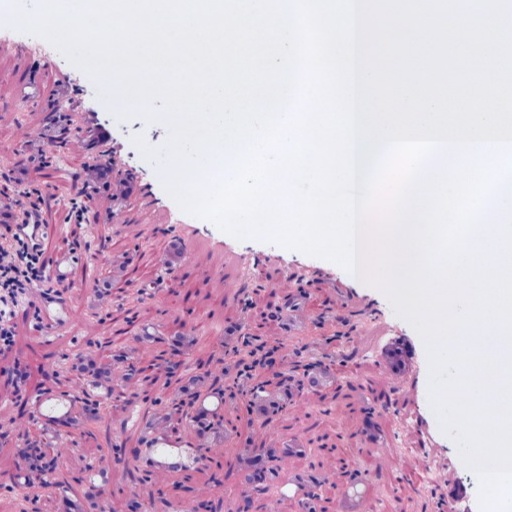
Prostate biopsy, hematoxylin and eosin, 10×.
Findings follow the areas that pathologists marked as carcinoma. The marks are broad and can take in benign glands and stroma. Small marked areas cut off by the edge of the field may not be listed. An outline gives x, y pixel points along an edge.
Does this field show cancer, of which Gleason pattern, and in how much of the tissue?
Yes: adenocarcinoma, Gleason pattern 4.
Pattern 4 in about 75% of the tissue.
Pattern 4:
0,147 0,511 414,511 275,299 124,189